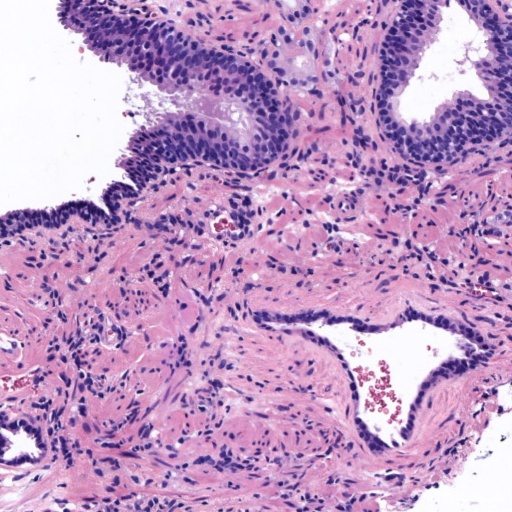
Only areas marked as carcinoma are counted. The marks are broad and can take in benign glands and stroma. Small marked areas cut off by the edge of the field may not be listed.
H&E section of a prostate core biopsy.
Adenocarcinoma of the prostate, Gleason pattern 4 in under 5% of the tissue.
Cribriform pattern: absent.